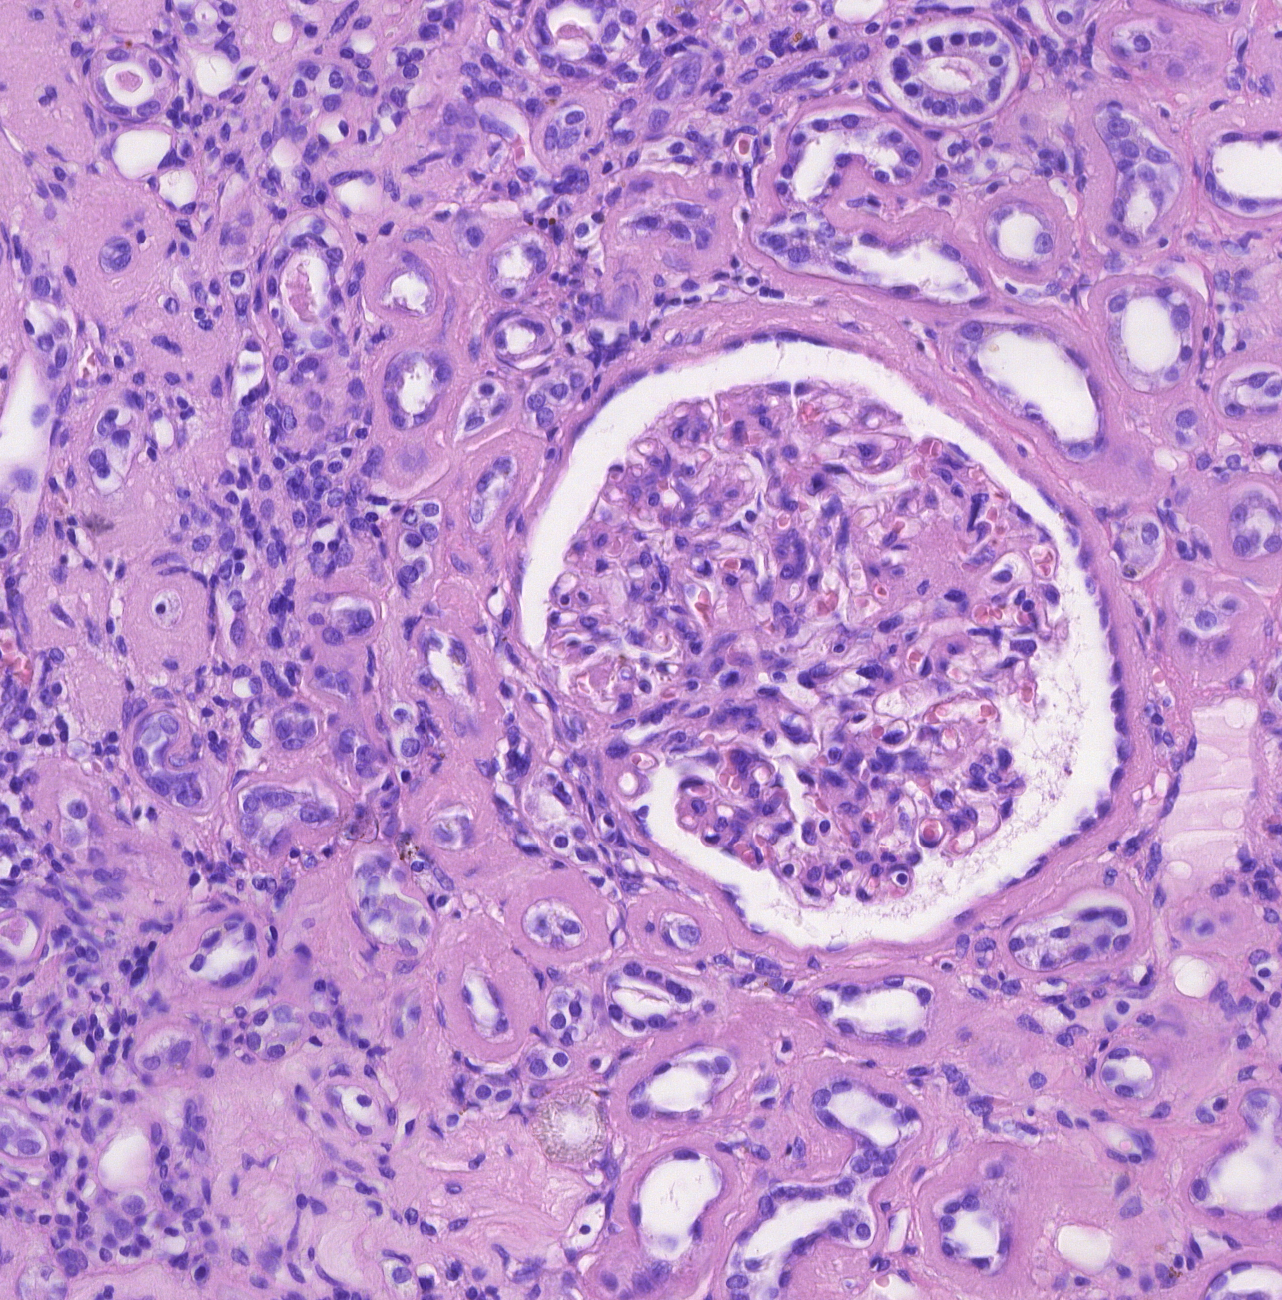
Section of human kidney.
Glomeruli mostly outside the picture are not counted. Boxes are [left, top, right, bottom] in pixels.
Non-sclerosed glomerulus: [499, 317, 1144, 960]
One non-sclerosed glomerulus.